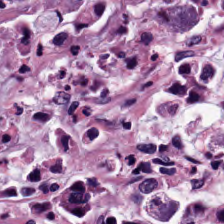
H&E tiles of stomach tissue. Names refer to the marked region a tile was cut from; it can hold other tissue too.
Tumor epithelium.
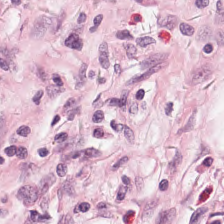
Stroma.
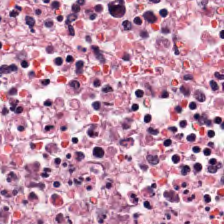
Debris.
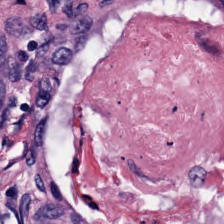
Debris.
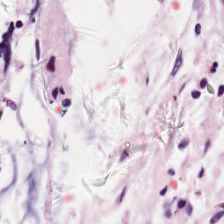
Mucin.
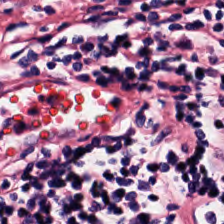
Lymphocyte aggregate.